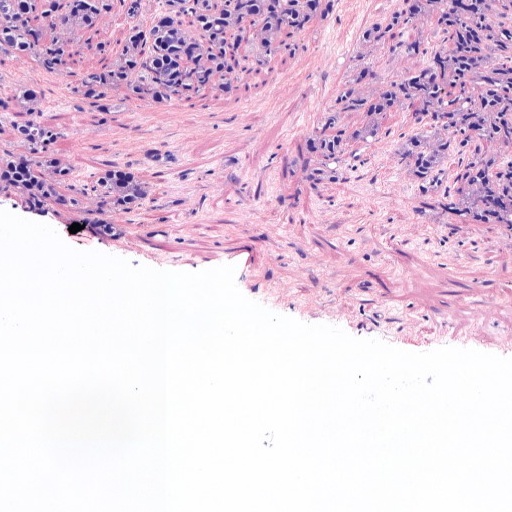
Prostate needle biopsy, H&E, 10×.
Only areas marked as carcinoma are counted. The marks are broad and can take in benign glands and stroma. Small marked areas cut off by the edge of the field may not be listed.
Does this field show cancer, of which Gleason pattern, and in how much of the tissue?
Yes: prostatic adenocarcinoma, Gleason pattern 5.
Pattern 5 in about 55% of the tissue.